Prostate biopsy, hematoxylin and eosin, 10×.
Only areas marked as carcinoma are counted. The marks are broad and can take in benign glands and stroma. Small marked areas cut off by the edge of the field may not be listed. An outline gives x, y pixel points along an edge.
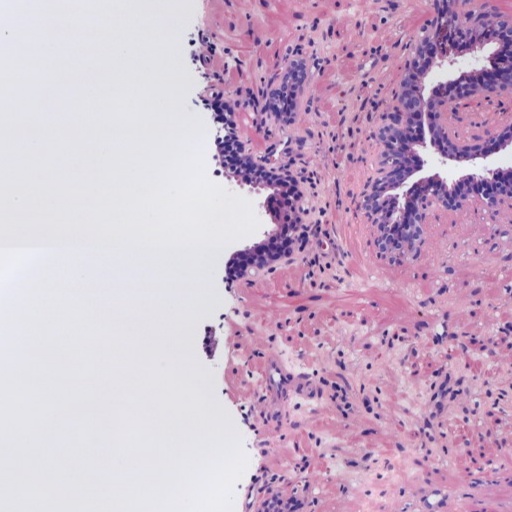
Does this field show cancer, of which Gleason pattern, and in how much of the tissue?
No carcinoma. Benign prostate.